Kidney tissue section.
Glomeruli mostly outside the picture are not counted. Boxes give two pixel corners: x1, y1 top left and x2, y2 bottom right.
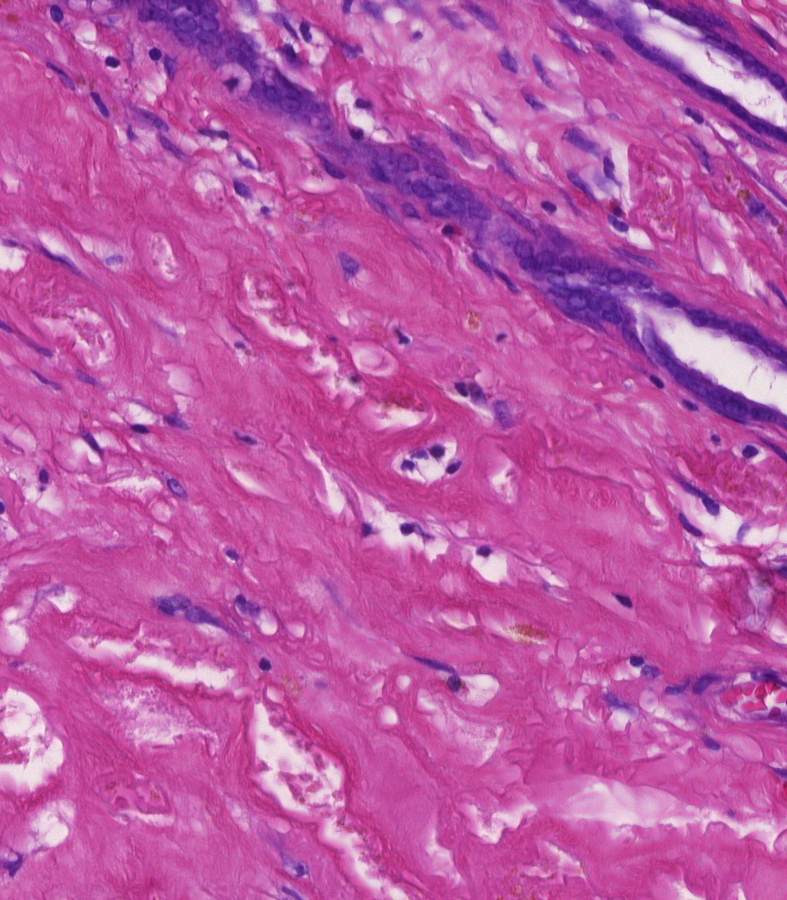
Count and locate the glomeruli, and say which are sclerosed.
No glomeruli in this field.